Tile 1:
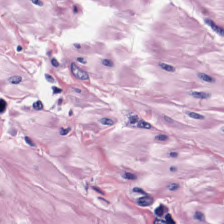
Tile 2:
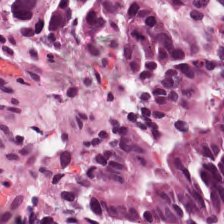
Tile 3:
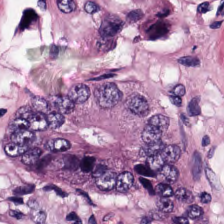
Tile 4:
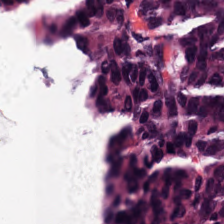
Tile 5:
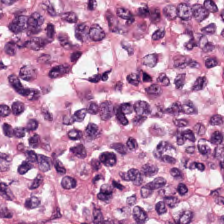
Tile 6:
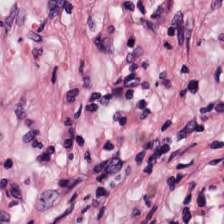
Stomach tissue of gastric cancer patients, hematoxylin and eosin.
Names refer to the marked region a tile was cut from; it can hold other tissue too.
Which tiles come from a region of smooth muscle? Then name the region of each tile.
Tile 1.
Tile 1: smooth muscle.
Tile 2: tumor epithelium.
Tile 3: tumor epithelium.
Tile 4: tumor epithelium.
Tile 5: tumor epithelium.
Tile 6: stroma.